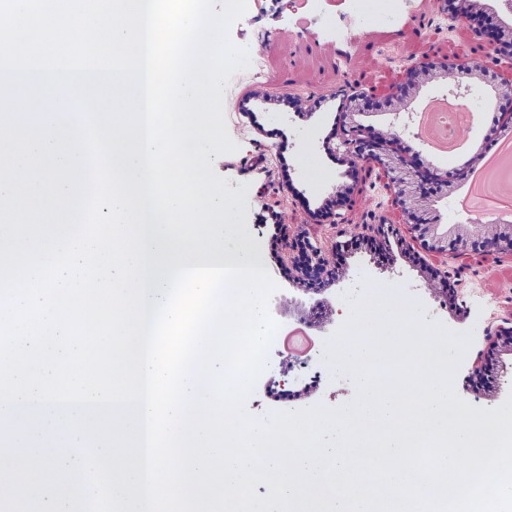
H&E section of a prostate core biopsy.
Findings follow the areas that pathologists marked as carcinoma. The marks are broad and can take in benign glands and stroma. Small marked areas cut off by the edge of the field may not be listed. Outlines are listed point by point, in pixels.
No carcinoma. Benign prostate.